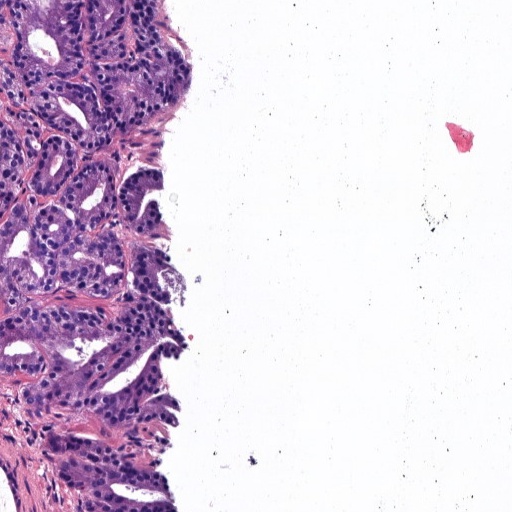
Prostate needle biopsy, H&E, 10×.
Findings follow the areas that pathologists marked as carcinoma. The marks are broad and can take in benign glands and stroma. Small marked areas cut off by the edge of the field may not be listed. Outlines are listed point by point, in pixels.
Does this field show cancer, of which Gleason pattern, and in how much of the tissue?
Yes: adenocarcinoma, Gleason patterns 4 and 3.
Pattern 4 in about 20% and pattern 3 in about 15% of the tissue.
Cribriform pattern: absent.
Pattern 4:
6,0 8,55 27,90 78,79 88,64 98,106 126,137 188,97 191,67 160,39 153,0
Pattern 3:
69,80 40,88 30,104 35,120 47,133 31,180 32,192 44,200 34,227 40,242 56,253 79,234 110,220 119,208 114,183 117,168 93,159 98,150 112,143 113,124 98,109 89,85